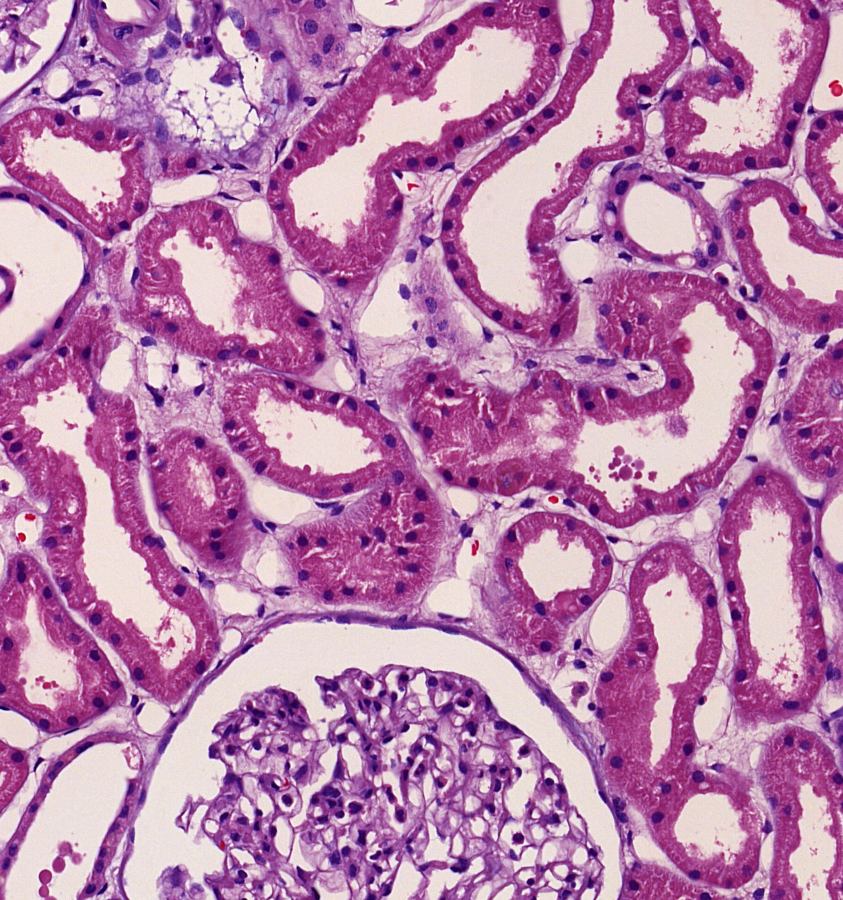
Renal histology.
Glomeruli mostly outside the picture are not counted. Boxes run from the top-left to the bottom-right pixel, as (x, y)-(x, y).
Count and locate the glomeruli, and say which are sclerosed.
One non-sclerosed glomerulus.
Non-sclerosed:
- (115, 606)-(646, 899) (cut by the edge)